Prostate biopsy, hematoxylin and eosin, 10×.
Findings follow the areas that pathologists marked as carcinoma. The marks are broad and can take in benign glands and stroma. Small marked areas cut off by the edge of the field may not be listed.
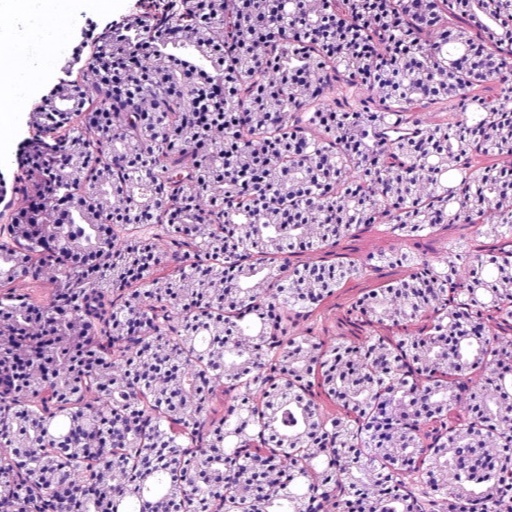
Prostatic adenocarcinoma, Gleason pattern 4 in nearly all of the tissue.